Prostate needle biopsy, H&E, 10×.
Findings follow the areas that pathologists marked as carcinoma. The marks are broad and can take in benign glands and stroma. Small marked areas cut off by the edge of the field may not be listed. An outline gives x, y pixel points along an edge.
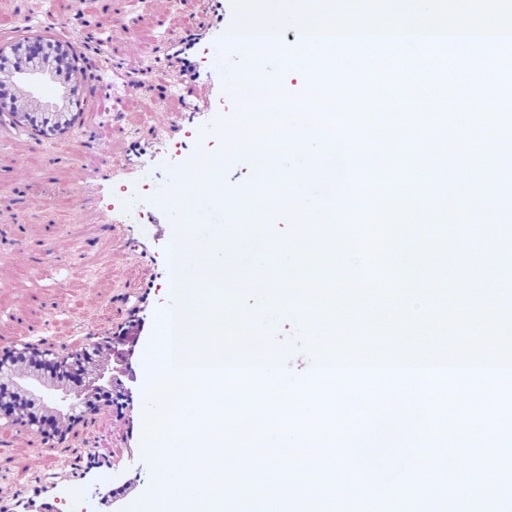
No carcinoma. Benign prostate.